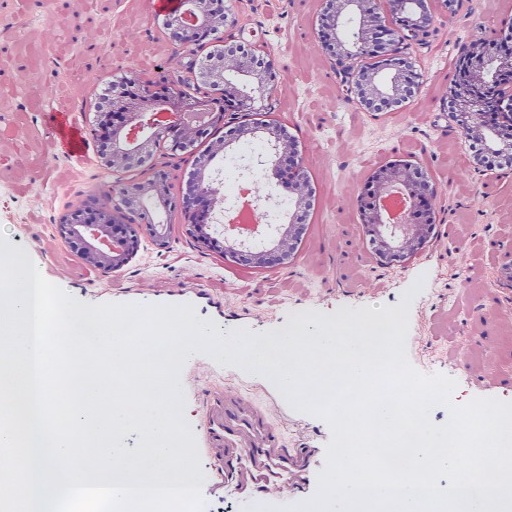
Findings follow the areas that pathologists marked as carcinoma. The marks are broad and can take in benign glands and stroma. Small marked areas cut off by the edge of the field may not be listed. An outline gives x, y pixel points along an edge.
Prostate biopsy, hematoxylin and eosin, 10×.
Diagnosis: adenocarcinoma
Gleason pattern 3: about 80% of the tissue
Pattern 3:
0,178 12,240 93,301 252,319 339,254 404,261 455,348 511,377 511,0 179,0 143,72 55,86